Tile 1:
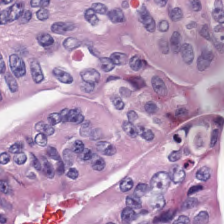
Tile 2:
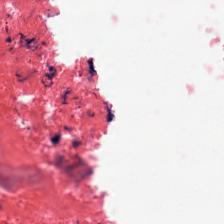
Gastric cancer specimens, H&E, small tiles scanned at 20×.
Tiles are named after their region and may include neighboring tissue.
Tile 1: tumor epithelium.
Tile 2: debris.